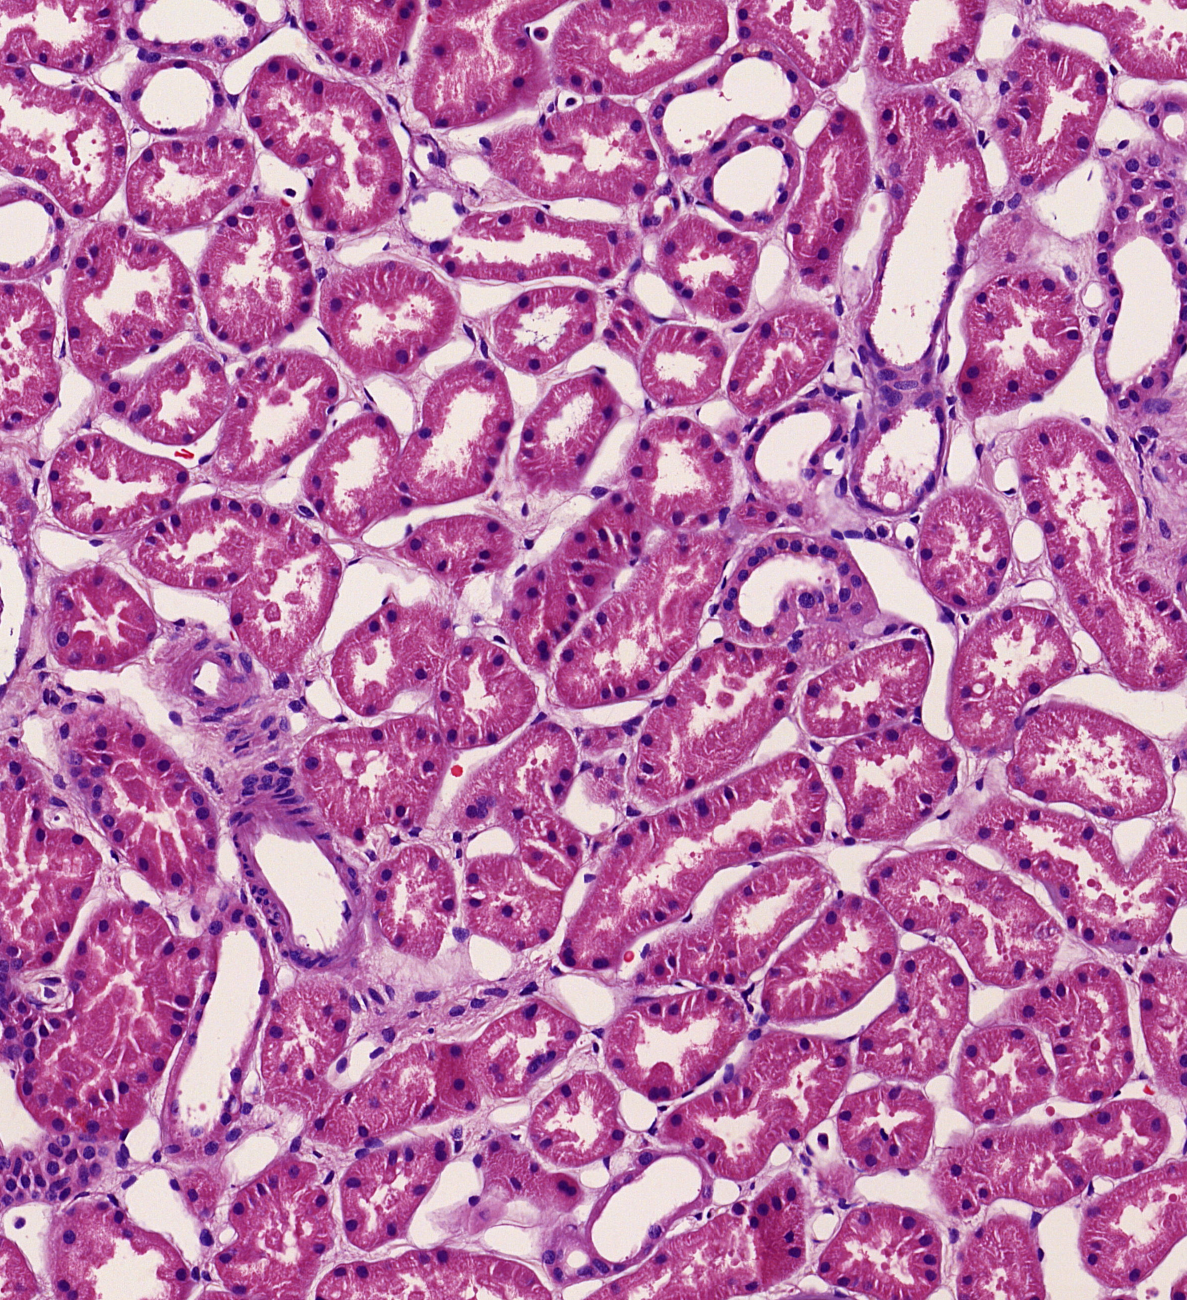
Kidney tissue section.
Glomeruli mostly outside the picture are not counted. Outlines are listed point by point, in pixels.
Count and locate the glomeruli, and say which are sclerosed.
No whole glomerulus in this field.